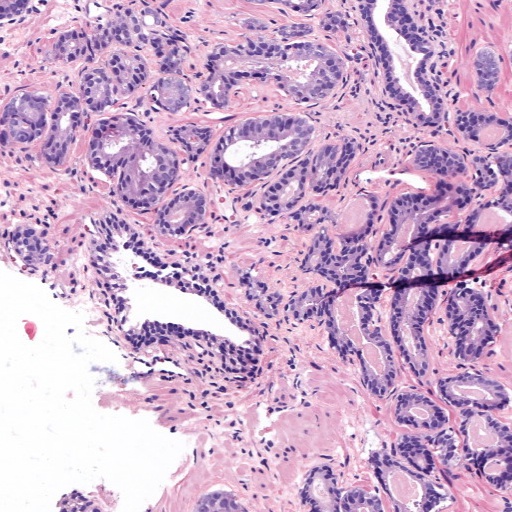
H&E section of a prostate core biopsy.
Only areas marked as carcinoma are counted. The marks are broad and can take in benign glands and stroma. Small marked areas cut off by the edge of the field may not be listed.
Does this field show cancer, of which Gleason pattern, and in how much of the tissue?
Yes: adenocarcinoma of the prostate, Gleason patterns 3 and 4.
Pattern 3 in about 15% and pattern 4 in about 10% of the tissue.